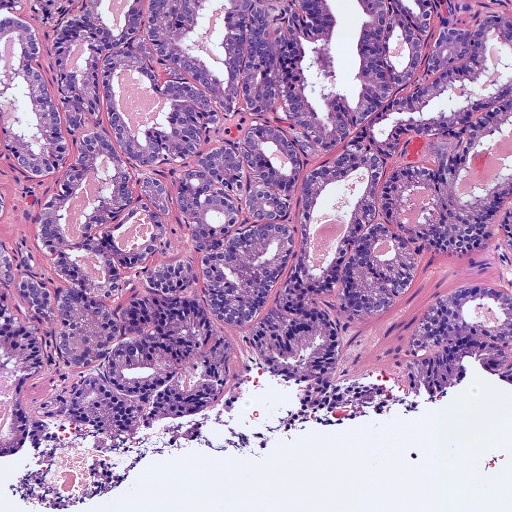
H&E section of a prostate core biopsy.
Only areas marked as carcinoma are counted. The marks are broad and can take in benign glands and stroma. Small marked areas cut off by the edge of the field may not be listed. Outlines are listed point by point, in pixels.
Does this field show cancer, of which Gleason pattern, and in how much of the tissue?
Yes: prostatic adenocarcinoma, Gleason pattern 3.
Pattern 3 in nearly all of the tissue.
Pattern 3:
0,0 13,497 415,414 470,367 511,387 511,0 354,0 354,92 333,0